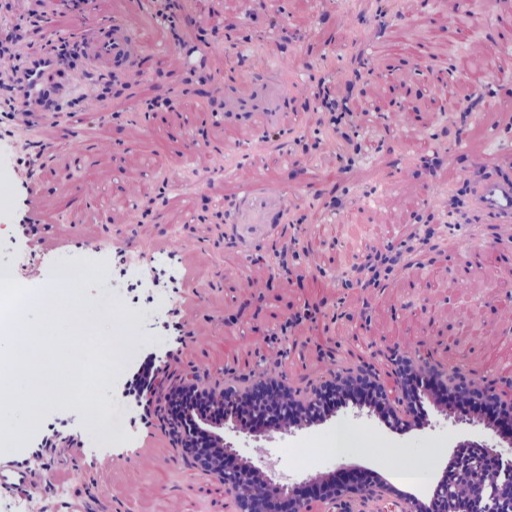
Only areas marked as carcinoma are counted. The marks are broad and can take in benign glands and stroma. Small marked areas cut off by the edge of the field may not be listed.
Prostate biopsy, hematoxylin and eosin, 10×.
No carcinoma. Benign prostate.